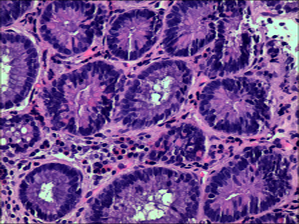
Colorectal biopsy, H&E, 400×.
Impression: low-grade dysplasia (intraepithelial neoplasia).